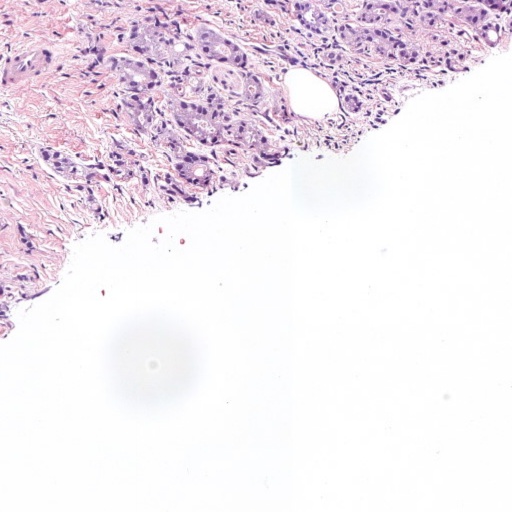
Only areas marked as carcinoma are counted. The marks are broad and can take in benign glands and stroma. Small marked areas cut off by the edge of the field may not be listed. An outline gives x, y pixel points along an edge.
Prostate biopsy, hematoxylin and eosin, 10×.
Adenocarcinoma, Gleason pattern 3 in about 20% and pattern 4 in under 5% of the tissue.
Pattern 3:
(144, 25) (132, 32) (130, 42) (112, 44) (98, 52) (95, 65) (104, 81) (118, 90) (121, 122) (141, 145) (159, 151) (168, 175) (176, 183) (200, 186) (201, 191) (215, 184) (220, 172) (212, 160) (213, 152) (221, 146) (230, 146) (253, 158) (271, 160) (285, 156) (285, 150) (262, 124) (232, 119) (210, 104) (183, 96) (190, 74) (198, 65) (218, 59) (244, 76) (244, 99) (250, 107) (265, 103) (266, 92) (259, 73) (249, 68) (248, 53) (230, 33) (208, 21) (193, 25) (186, 35) (175, 36) (155, 25)
Pattern 4:
(0, 209) (0, 340) (4, 340) (17, 326) (12, 319) (12, 306) (35, 301) (32, 295) (36, 293) (28, 284) (30, 246) (15, 223)